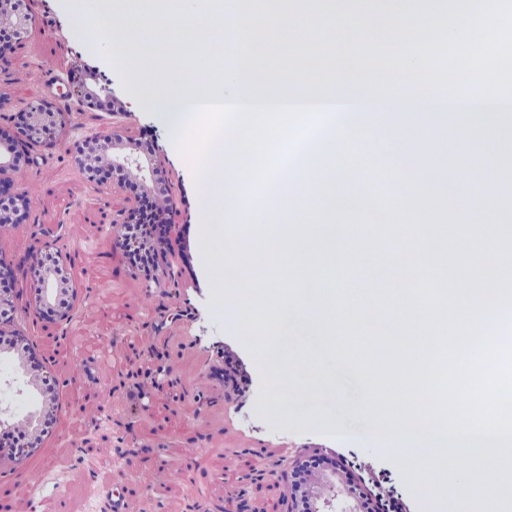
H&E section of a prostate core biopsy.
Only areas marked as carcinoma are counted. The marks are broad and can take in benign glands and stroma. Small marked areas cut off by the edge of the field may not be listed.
Benign prostatic tissue; no carcinoma.